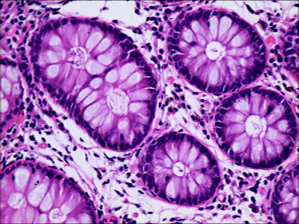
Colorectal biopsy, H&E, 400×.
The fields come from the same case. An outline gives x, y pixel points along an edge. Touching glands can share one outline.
Glands in the picture above:
(6, 59) (0, 60) (0, 127) (4, 124) (4, 117) (22, 98) (19, 71) (14, 62)
(0, 172) (0, 223) (96, 223) (85, 193) (62, 171) (17, 160)
(41, 21) (31, 60) (50, 95) (102, 147) (133, 147) (155, 111) (155, 80) (136, 46) (105, 22)
(164, 133) (142, 157) (143, 181) (155, 194) (178, 205) (205, 201) (219, 181) (213, 154) (190, 135)
(170, 31) (167, 42) (175, 66) (201, 90) (223, 92) (239, 87) (263, 70) (263, 43) (249, 24) (223, 11) (193, 11)
(224, 99) (215, 116) (219, 146) (236, 164) (276, 168) (298, 141) (298, 117) (293, 107) (264, 86) (250, 87)
(298, 165) (281, 175) (272, 195) (271, 207) (277, 223) (298, 223)
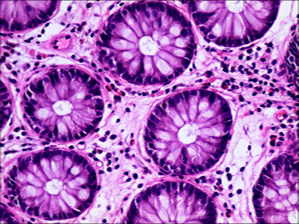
Glands in the picture above:
(0, 28) (35, 28) (52, 13) (55, 0) (0, 0)
(25, 154) (7, 178) (8, 193) (24, 211) (45, 219) (74, 217) (88, 207) (96, 179) (81, 155) (58, 149)
(79, 69) (51, 69) (35, 84) (27, 84) (24, 97) (28, 122) (41, 137) (80, 138) (99, 122) (103, 112) (99, 84)
(113, 13) (97, 42) (99, 60) (143, 85) (171, 80) (186, 68) (195, 44) (180, 11) (160, 0) (140, 0)
(123, 223) (216, 223) (211, 198) (197, 187) (167, 181) (142, 191)
(206, 89) (184, 91) (153, 108) (147, 118) (146, 150) (164, 170) (189, 174) (207, 169) (219, 159) (231, 124) (228, 104)
(185, 0) (198, 29) (224, 46) (238, 46) (261, 37) (272, 24) (279, 0)
(288, 154) (271, 159) (253, 188) (257, 223) (298, 223) (298, 162)
Findings: bland colorectal crypts without dysplasia.